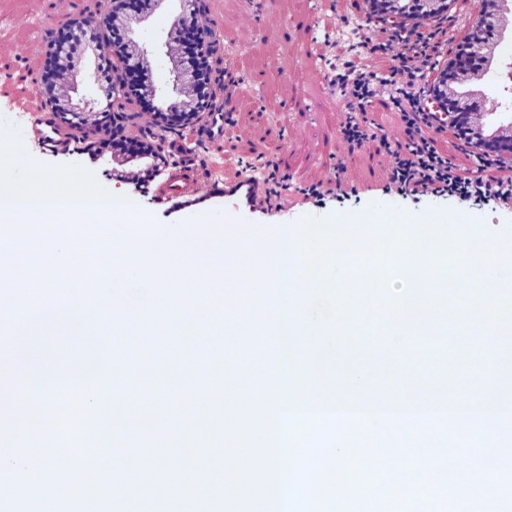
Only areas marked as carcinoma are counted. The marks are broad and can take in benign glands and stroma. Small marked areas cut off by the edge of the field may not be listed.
Prostate needle biopsy, H&E, 10×.
Benign prostatic tissue; no carcinoma.